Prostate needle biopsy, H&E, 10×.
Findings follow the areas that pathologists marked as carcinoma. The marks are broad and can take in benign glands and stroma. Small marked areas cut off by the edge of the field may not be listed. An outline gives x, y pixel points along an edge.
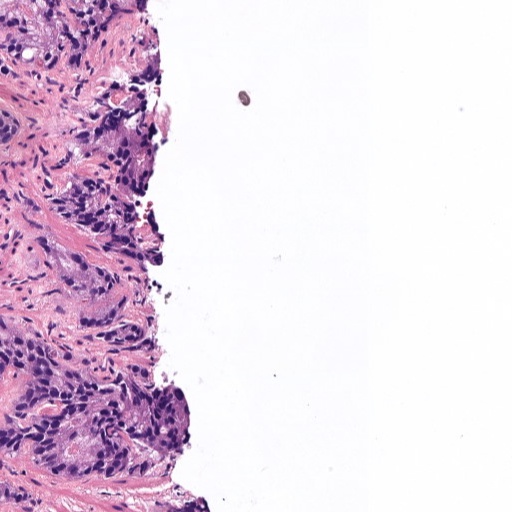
Prostatic adenocarcinoma, Gleason pattern 4 in nearly all of the tissue.
Cribriform glands are present.
Pattern 4:
0,0 0,511 213,511 177,479 193,410 137,284 150,0